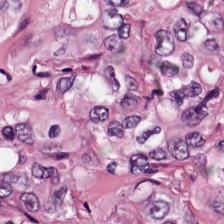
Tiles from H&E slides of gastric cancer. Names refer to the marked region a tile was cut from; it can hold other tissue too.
Tissue type: tumor epithelium.
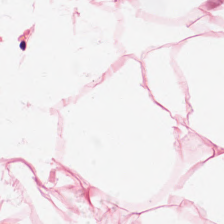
Tissue type: adipose tissue.
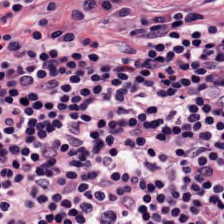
Tissue type: lymphocyte aggregate.
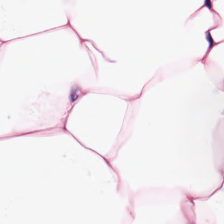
Tissue type: adipose tissue.
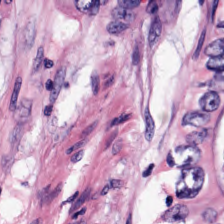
Tissue type: stroma.
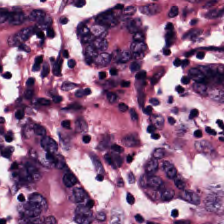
Tissue type: tumor epithelium.